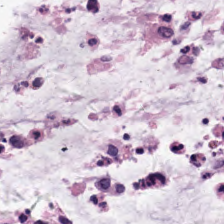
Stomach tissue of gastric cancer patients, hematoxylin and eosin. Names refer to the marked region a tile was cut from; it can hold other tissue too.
Tissue class: mucus.
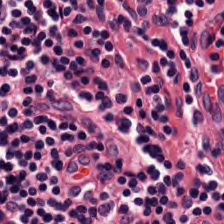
Tissue class: lymphocyte aggregate.